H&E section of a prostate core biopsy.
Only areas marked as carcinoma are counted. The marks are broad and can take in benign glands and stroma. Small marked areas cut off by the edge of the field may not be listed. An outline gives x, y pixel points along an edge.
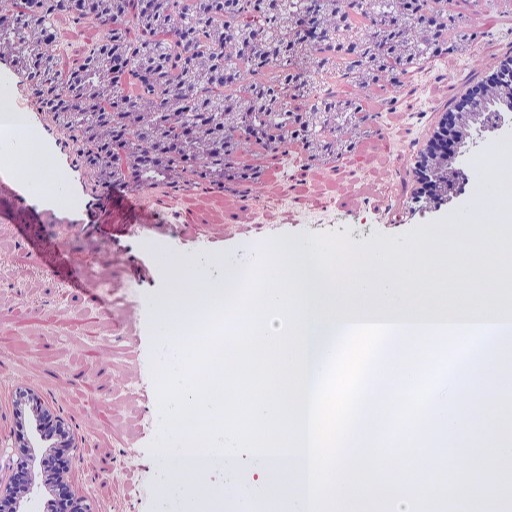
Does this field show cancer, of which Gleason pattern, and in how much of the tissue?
Yes: adenocarcinoma of the prostate, Gleason pattern 5.
Pattern 5 in about 50% of the tissue.
Pattern 5:
0,57 95,194 246,203 271,165 234,158 237,141 314,170 388,137 363,100 391,112 410,76 494,37 469,28 473,10 511,0 0,0